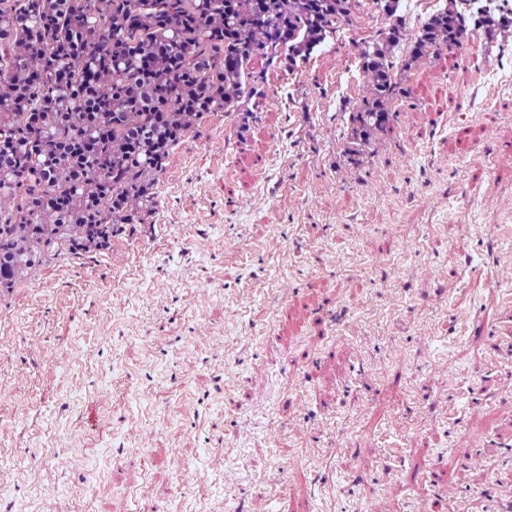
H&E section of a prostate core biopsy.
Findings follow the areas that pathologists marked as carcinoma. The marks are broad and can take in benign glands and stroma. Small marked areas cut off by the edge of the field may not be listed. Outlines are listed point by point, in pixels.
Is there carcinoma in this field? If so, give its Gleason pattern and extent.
Yes: adenocarcinoma of the prostate, Gleason pattern 5.
Pattern 5 in about 25% of the tissue.
Pattern 5:
0,284 39,286 143,223 217,129 333,56 364,0 0,7
460,0 444,0 436,5 392,70 391,63 404,34 403,10 399,0 374,0 368,27 367,80 352,111 348,156 353,162 362,162 386,134 403,102 403,89 418,65 430,58 446,56 464,39 468,17